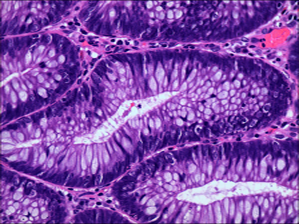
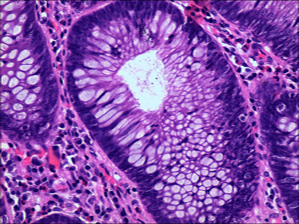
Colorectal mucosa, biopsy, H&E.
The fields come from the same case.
Diagnosis: low-grade dysplasia (intraepithelial neoplasia).